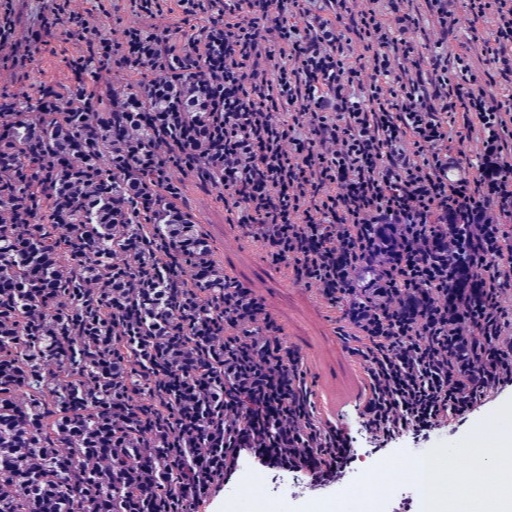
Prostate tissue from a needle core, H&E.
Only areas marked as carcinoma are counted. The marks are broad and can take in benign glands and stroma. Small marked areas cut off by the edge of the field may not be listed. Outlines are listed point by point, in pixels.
Diagnosis: adenocarcinoma
Gleason pattern 5: about 85% of the tissue
Pattern 5:
(0, 0) (0, 511) (213, 511) (244, 461) (294, 503) (340, 484) (348, 421) (190, 228) (117, 39)
(99, 0) (215, 50) (313, 327) (458, 432) (511, 393) (511, 0)